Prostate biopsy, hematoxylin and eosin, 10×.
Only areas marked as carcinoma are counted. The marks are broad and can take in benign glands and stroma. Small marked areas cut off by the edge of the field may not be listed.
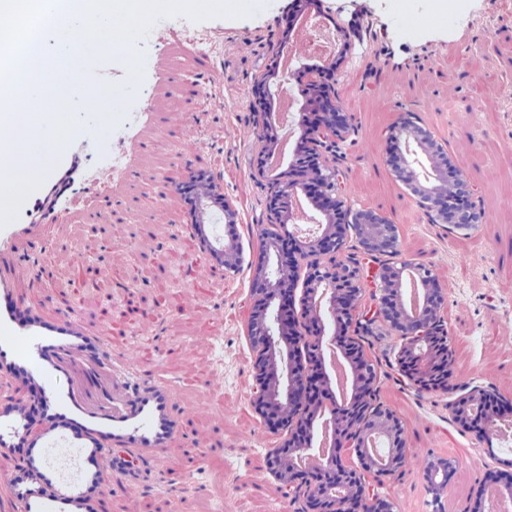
Prostatic adenocarcinoma, Gleason pattern 3 in about 40% of the tissue.